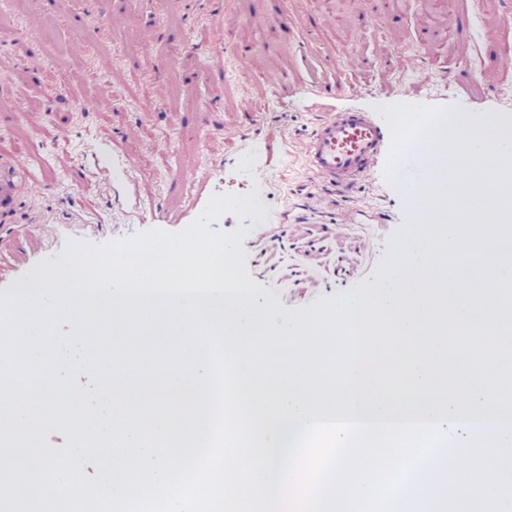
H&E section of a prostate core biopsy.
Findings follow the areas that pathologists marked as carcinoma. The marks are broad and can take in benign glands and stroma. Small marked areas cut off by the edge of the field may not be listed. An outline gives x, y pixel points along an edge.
Benign prostatic tissue; no carcinoma.